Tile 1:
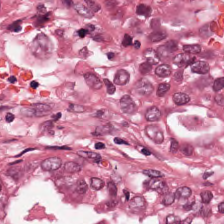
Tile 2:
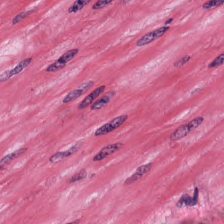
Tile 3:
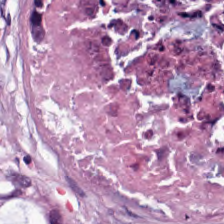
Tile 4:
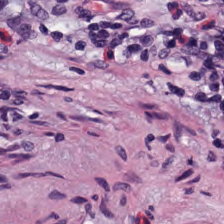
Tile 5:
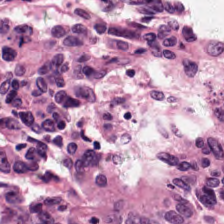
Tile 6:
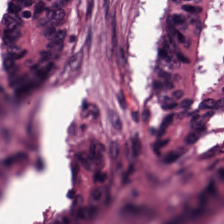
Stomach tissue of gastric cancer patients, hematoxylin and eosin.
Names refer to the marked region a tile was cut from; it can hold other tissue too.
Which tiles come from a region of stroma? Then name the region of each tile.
Tile 4.
Tile 1: tumor epithelium.
Tile 2: smooth muscle.
Tile 3: debris.
Tile 4: stroma.
Tile 5: tumor epithelium.
Tile 6: tumor epithelium.